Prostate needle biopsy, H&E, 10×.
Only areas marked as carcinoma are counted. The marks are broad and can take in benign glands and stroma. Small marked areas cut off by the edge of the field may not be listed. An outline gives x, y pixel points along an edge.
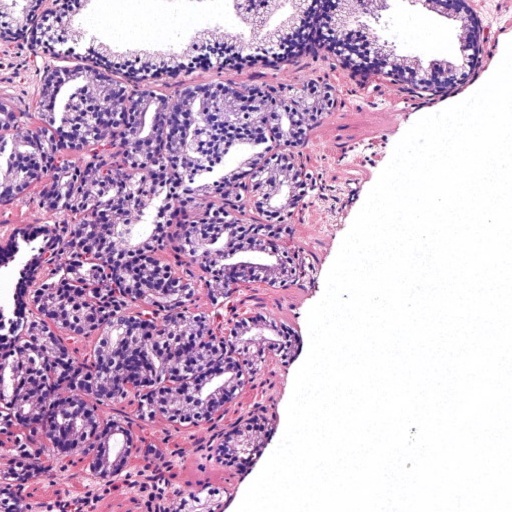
Adenocarcinoma, Gleason pattern 4 in about 60% of the tissue.
Cribriform pattern: absent.
Pattern 4:
0,96 0,244 22,222 60,152 58,136 47,124
329,87 306,78 144,90 73,63 47,77 37,107 66,136 67,156 29,221 55,226 64,243 31,287 19,348 0,353 1,458 38,463 52,449 84,457 111,404 145,426 203,429 241,411 255,366 297,355 302,336 249,306 242,286 321,285 313,253 285,238 312,201 287,153 333,112